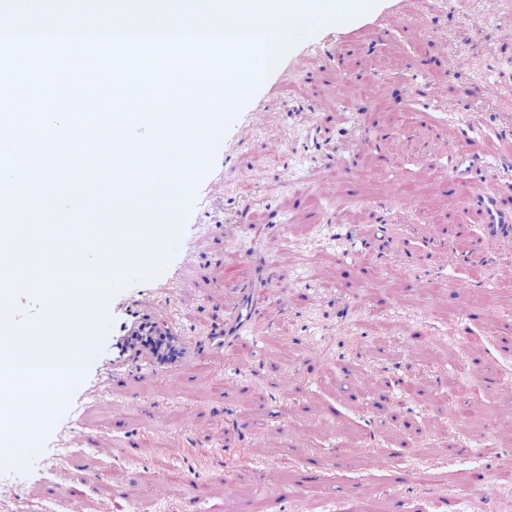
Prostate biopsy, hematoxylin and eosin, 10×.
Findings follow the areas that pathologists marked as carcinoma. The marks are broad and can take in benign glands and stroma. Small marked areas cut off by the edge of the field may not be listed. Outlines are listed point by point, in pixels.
No carcinoma. Benign prostate.